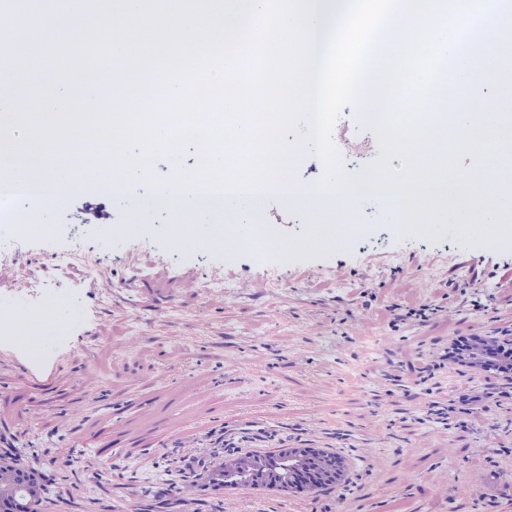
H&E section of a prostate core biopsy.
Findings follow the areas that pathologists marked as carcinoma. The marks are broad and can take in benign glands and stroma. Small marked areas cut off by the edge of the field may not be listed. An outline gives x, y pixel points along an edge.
Prostatic adenocarcinoma, Gleason pattern 3 in about 10% and pattern 4 in under 5% of the tissue.
Pattern 3:
(352, 453) (325, 436) (259, 443) (212, 460) (201, 473) (201, 499) (210, 511) (290, 511) (346, 485)
(457, 324) (448, 334) (448, 348) (468, 370) (477, 374) (479, 380) (487, 381) (503, 394) (499, 426) (511, 439) (511, 347) (486, 328)
Pattern 4:
(0, 456) (0, 511) (49, 511) (57, 486) (55, 475) (30, 457)